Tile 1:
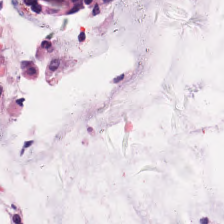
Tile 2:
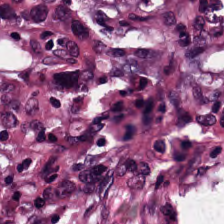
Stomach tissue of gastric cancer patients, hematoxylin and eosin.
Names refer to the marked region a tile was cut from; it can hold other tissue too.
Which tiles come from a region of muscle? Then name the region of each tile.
None of them.
Tile 1: mucus.
Tile 2: tumor epithelium.